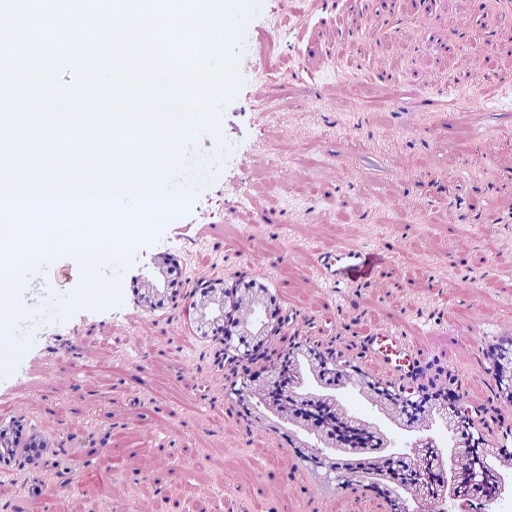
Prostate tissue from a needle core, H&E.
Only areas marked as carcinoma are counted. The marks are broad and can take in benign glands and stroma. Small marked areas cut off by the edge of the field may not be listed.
Benign prostatic tissue; no carcinoma.